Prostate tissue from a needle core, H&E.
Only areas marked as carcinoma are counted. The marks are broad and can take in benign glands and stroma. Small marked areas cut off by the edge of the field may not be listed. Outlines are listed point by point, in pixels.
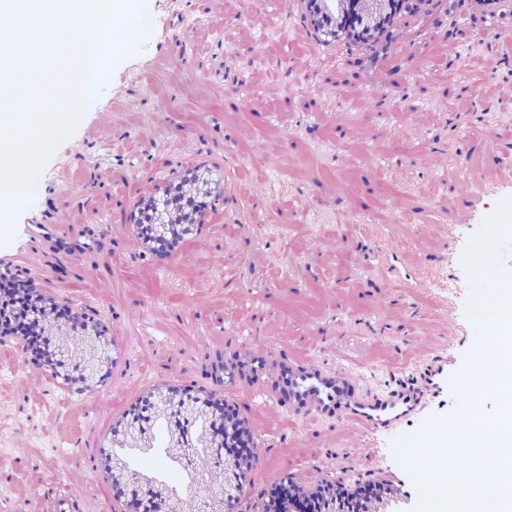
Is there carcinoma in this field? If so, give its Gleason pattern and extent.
No carcinoma. Benign prostate.